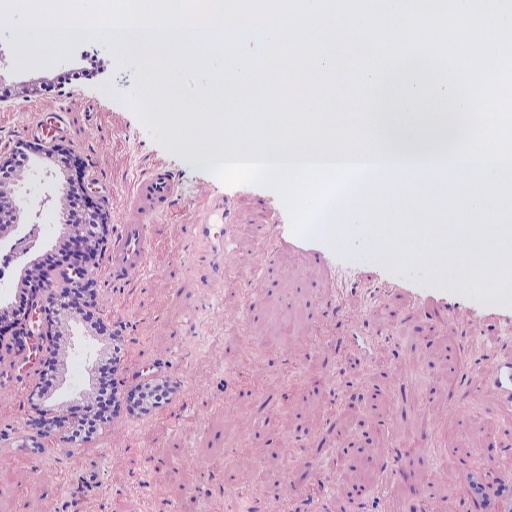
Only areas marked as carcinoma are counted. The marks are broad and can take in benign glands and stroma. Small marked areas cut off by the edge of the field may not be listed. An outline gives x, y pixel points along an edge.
Prostate biopsy, hematoxylin and eosin, 10×.
Benign prostatic tissue; no carcinoma.